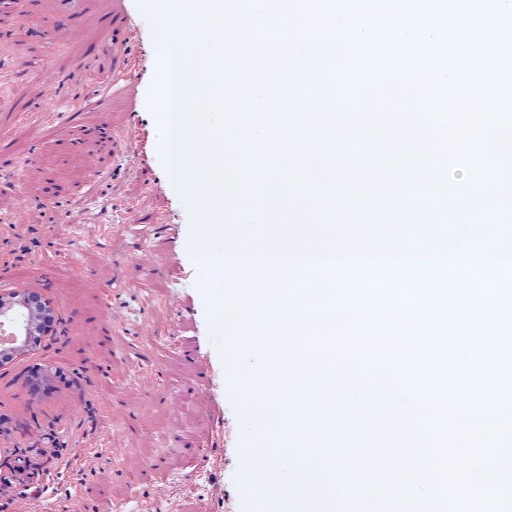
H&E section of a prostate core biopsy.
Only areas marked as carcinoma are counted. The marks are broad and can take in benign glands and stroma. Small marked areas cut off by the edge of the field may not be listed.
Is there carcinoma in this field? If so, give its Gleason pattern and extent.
Yes: prostatic adenocarcinoma, Gleason pattern 3.
Pattern 3 in about 10% of the tissue.